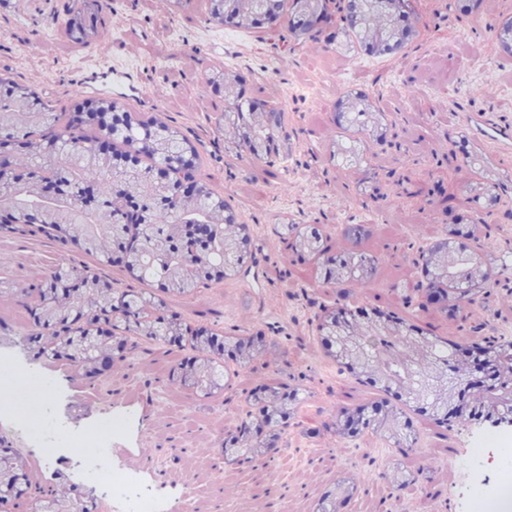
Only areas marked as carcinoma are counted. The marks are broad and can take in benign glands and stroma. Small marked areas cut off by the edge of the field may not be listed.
Prostate needle biopsy, H&E, 10×.
Adenocarcinoma of the prostate, Gleason pattern 4 in about 55% of the tissue.